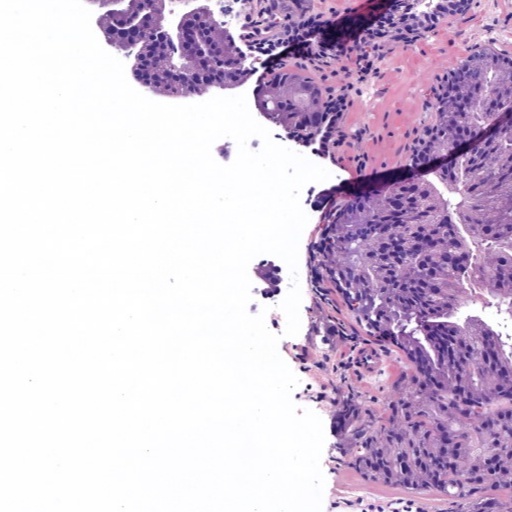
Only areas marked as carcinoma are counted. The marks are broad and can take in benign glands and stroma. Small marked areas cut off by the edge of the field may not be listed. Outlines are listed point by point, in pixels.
Prostate tissue from a needle core, H&E.
Prostatic adenocarcinoma, Gleason pattern 4 in about 15% of the tissue.
Pattern 4:
338,424 332,468 354,511 511,511 511,409 441,400 419,378 391,378